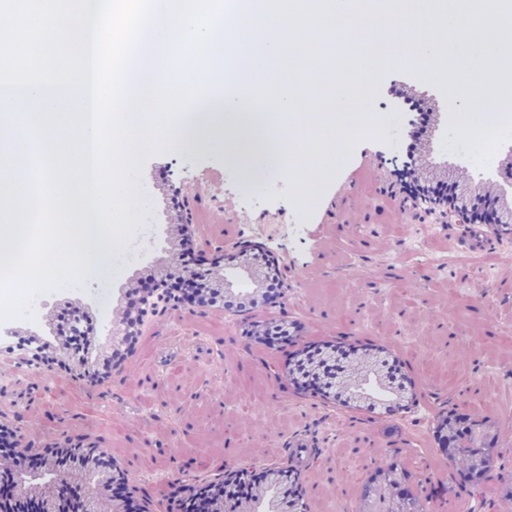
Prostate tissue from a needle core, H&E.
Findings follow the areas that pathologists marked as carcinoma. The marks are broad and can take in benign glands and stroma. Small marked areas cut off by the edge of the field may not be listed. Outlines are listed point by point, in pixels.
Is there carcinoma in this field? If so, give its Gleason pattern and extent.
Yes: adenocarcinoma of the prostate, Gleason pattern 4.
Pattern 4 in about 5% of the tissue.
Pattern 4:
492,423 462,408 448,408 430,434 435,452 445,462 443,475 427,473 404,456 387,456 362,479 356,511 479,511 479,482 494,485 500,511 511,511 511,472 497,463 501,440